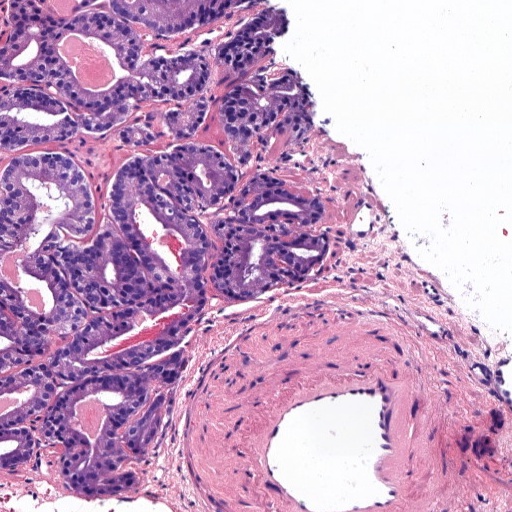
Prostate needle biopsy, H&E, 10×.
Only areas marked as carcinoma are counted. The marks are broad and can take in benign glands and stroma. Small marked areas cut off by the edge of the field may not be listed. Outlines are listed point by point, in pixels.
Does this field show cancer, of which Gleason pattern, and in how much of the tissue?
Yes: adenocarcinoma, Gleason patterns 3 and 4.
Pattern 3 in about 25% and pattern 4 in about 10% of the tissue.
Pattern 3:
(36, 148) (0, 168) (0, 469) (33, 459) (24, 424) (42, 410) (40, 437) (64, 446) (64, 491) (114, 499) (138, 483) (117, 473) (148, 396) (137, 370) (202, 309) (210, 239) (154, 188) (147, 156) (123, 167) (98, 218) (84, 168)
Pattern 4:
(0, 82) (44, 85) (85, 138) (82, 132) (111, 133) (148, 102) (197, 94) (210, 75) (209, 59) (200, 51) (147, 58) (139, 29) (156, 36) (186, 34) (251, 0) (2, 0) (8, 36) (0, 46)